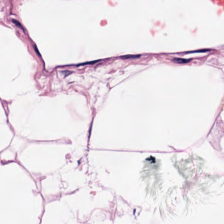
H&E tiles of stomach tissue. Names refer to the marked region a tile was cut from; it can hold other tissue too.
Adipose tissue.
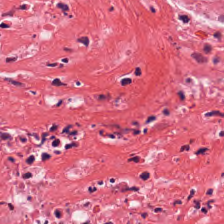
Debris.
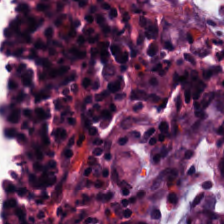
Lymphocyte aggregate.
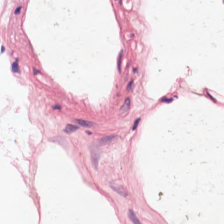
Adipose tissue.